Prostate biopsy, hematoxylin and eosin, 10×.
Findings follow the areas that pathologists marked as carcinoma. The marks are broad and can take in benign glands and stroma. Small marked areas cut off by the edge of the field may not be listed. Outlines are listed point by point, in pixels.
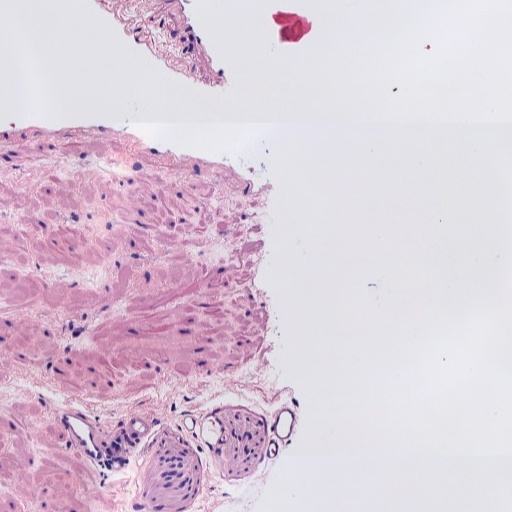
Benign prostatic tissue; no carcinoma.